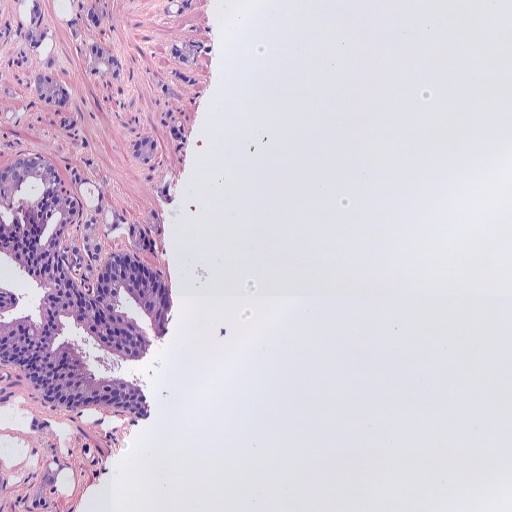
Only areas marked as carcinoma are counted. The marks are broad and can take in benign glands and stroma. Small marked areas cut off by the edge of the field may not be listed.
Prostate biopsy, hematoxylin and eosin, 10×.
Adenocarcinoma of the prostate, Gleason pattern 3 in about 25% of the tissue.